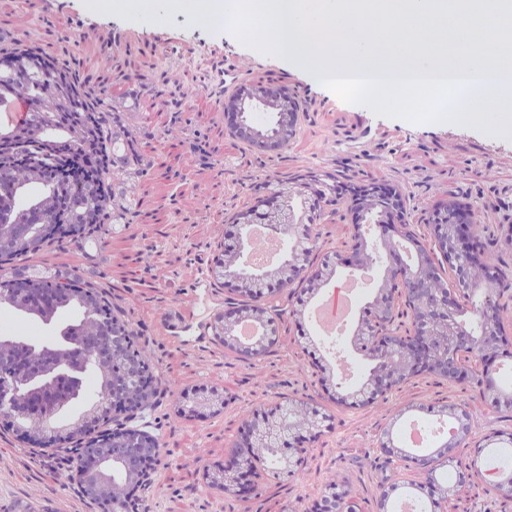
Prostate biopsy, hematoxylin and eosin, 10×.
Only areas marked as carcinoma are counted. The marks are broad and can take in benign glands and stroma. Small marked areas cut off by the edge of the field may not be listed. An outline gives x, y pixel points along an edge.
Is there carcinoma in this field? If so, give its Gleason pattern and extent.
Yes: adenocarcinoma of the prostate, Gleason patterns 3 and 4.
Pattern 3 in about 20% and pattern 4 in about 15% of the tissue.
Pattern 3:
(232, 82) (222, 97) (222, 122) (267, 175) (263, 191) (247, 210) (220, 227) (207, 263) (208, 288) (223, 304) (208, 317) (207, 325) (232, 364) (213, 385) (178, 392) (176, 412) (183, 422) (200, 428) (223, 424) (238, 434) (223, 450) (196, 464) (199, 487) (208, 499) (226, 508) (255, 507) (270, 489) (296, 479) (337, 432) (359, 431) (380, 437) (394, 459) (420, 471) (382, 483) (375, 499) (378, 511) (417, 511) (418, 502) (426, 502) (427, 511) (453, 511) (470, 482) (488, 494) (509, 496) (511, 469) (485, 464) (484, 453) (492, 446) (511, 448) (511, 428) (479, 427) (472, 408) (453, 397) (423, 392) (389, 406) (374, 421) (358, 424) (331, 417) (313, 403) (275, 388) (255, 391) (242, 405) (223, 411) (238, 391) (235, 379) (240, 367) (275, 354) (284, 344) (283, 322) (273, 302) (307, 265) (333, 212) (333, 198) (321, 180) (303, 174) (278, 176) (269, 167) (307, 131) (309, 120) (298, 138) (305, 116) (300, 98) (271, 82)
Pattern 4:
(275, 511) (375, 511) (366, 494) (356, 489) (321, 489) (295, 494)
(350, 186) (349, 239) (318, 257) (292, 304) (292, 334) (327, 401) (357, 416) (432, 377) (474, 385) (491, 412) (511, 416) (511, 388) (501, 385) (511, 363) (509, 274) (485, 258) (469, 206) (431, 197) (417, 237) (397, 185)